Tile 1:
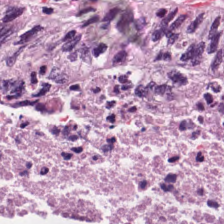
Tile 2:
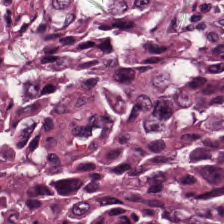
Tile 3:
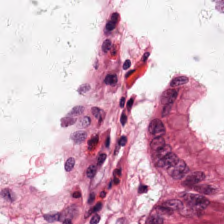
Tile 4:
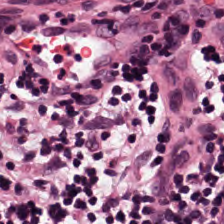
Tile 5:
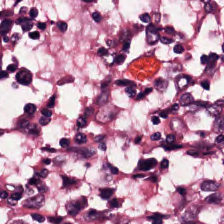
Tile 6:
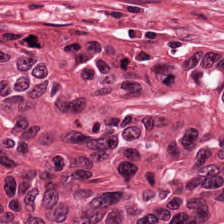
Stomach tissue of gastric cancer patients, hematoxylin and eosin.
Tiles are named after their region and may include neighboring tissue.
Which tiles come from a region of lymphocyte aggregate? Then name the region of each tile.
Tile 4.
Tile 1: debris.
Tile 2: tumor epithelium.
Tile 3: normal gastric mucosa.
Tile 4: lymphocyte aggregate.
Tile 5: tumor epithelium.
Tile 6: tumor epithelium.